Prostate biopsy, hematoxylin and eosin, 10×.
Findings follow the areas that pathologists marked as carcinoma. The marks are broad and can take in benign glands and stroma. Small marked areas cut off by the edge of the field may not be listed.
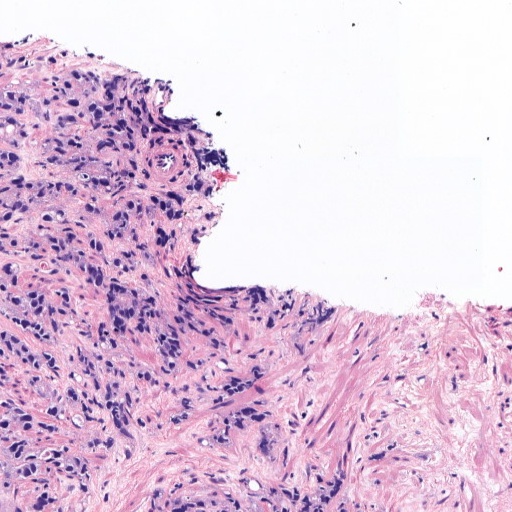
Diagnosis: adenocarcinoma
Gleason pattern 5: about 40% of the tissue